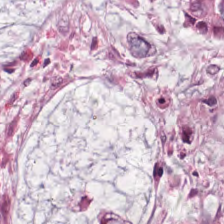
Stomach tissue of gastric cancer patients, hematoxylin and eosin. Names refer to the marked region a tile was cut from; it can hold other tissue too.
Tissue class: mucus.
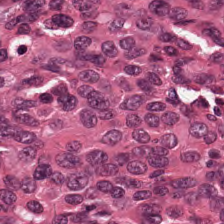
Tissue class: tumor epithelium.
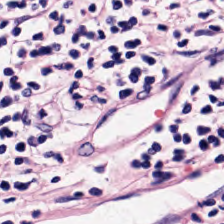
Tissue class: lymphocyte aggregate.
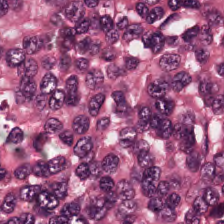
Tissue class: tumor epithelium.
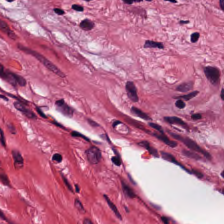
Tissue class: muscle.
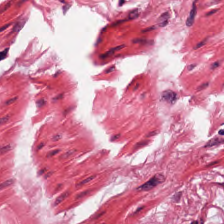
Tissue class: muscle.